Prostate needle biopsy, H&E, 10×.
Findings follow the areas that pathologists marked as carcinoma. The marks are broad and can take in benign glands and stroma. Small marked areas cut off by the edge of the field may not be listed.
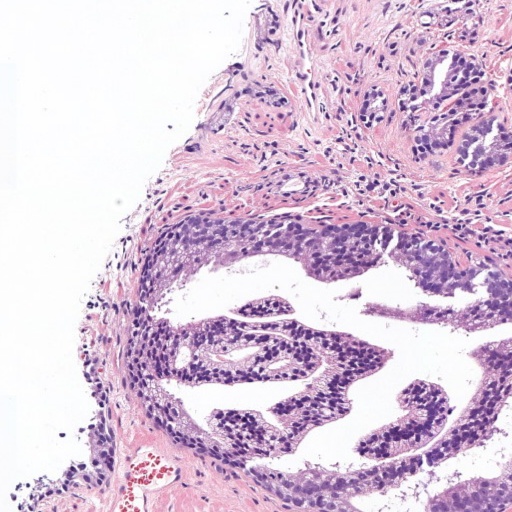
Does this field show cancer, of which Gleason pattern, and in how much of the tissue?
Yes: prostatic adenocarcinoma, Gleason pattern 3.
Pattern 3 in about 10% of the tissue.